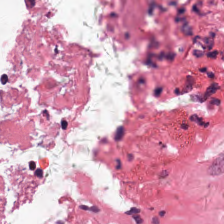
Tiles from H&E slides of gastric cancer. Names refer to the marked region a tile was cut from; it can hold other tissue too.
Tissue class: debris.
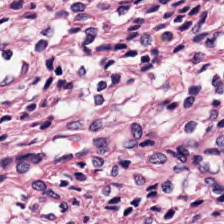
Tissue class: stroma.
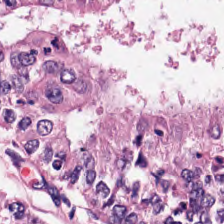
Tissue class: tumor epithelium.
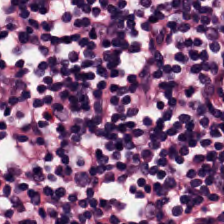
Tissue class: lymphocyte aggregate.